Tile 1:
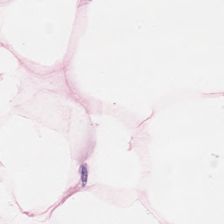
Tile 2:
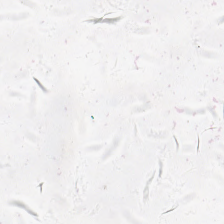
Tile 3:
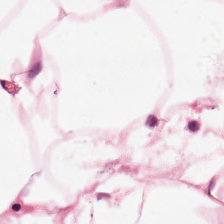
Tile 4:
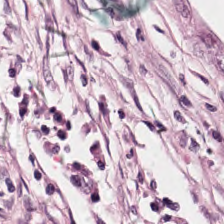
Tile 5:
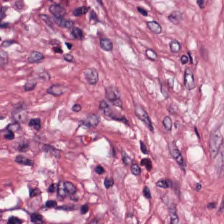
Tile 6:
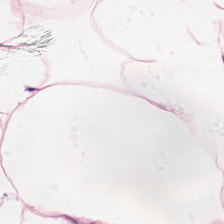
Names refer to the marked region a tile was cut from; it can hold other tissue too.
Tiles from H&E slides of gastric cancer.
Tile 1: adipose tissue.
Tile 2: mucin.
Tile 3: adipose tissue.
Tile 4: stroma.
Tile 5: stroma.
Tile 6: adipose tissue.